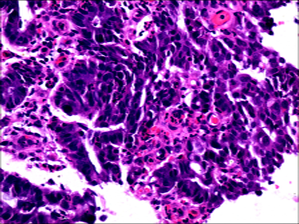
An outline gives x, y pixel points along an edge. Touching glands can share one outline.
Colorectal biopsy, H&E, 400×.
Impression: colorectal adenocarcinoma.
Tumor epithelium:
(0, 0) (0, 26) (4, 29) (4, 34) (10, 43) (26, 45) (40, 26) (39, 14) (43, 10) (40, 5) (41, 0)
(39, 64) (30, 60) (7, 64) (7, 70) (0, 79) (0, 104) (10, 108) (22, 101) (28, 87) (33, 83) (32, 79) (40, 72)
(0, 168) (0, 223) (93, 223) (99, 208) (90, 189) (82, 195) (62, 186) (50, 191)
(73, 16) (82, 30) (82, 58) (63, 74) (47, 126) (90, 184) (121, 183) (118, 146) (152, 125) (151, 110) (179, 102) (166, 81) (168, 70) (191, 55) (203, 54) (207, 68) (191, 106) (230, 120) (212, 141) (217, 153) (170, 157) (153, 172) (159, 192) (176, 182) (179, 197) (210, 212) (222, 195) (259, 194) (282, 153) (298, 151) (298, 69) (265, 48) (259, 35) (272, 33) (269, 10) (289, 0) (163, 0) (153, 18) (157, 31) (135, 44) (143, 56) (117, 45) (122, 24) (115, 6) (86, 0)